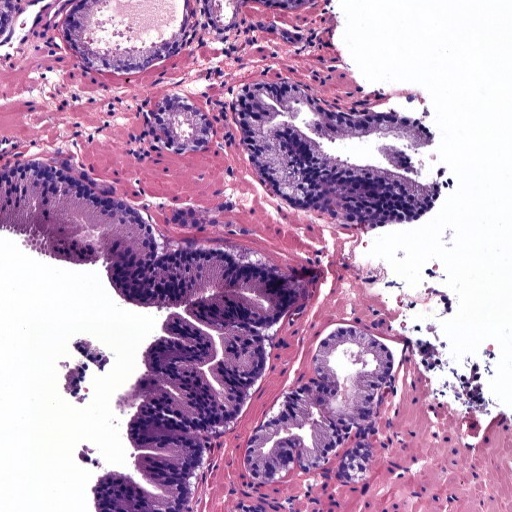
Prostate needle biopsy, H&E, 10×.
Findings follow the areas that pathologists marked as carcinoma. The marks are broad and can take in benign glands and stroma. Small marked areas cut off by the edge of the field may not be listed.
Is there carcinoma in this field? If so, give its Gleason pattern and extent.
Yes: adenocarcinoma, Gleason pattern 3.
Pattern 3 in about 15% of the tissue.